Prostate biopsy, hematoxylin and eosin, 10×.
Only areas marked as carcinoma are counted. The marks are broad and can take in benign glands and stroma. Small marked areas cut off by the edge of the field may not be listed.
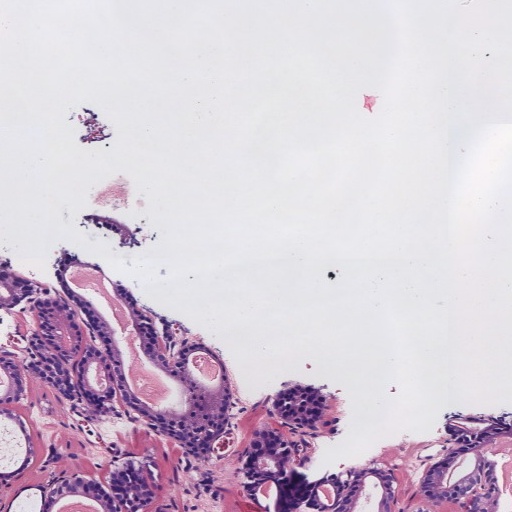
Adenocarcinoma of the prostate, Gleason pattern 3 in about 75% of the tissue.